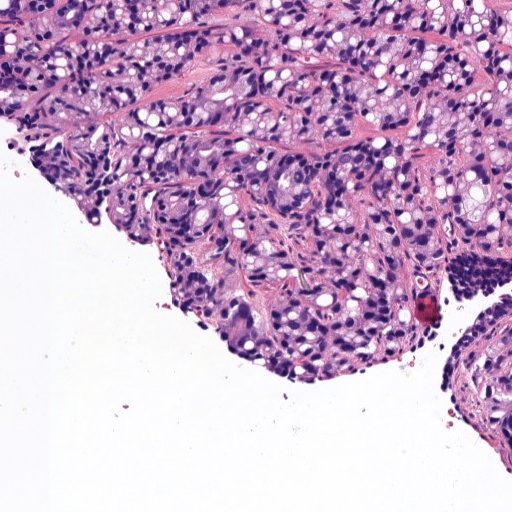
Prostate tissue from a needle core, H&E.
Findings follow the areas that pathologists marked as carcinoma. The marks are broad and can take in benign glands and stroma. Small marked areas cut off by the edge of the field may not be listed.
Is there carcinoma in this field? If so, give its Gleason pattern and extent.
Yes: adenocarcinoma, Gleason pattern 5.
Pattern 5 in about 20% of the tissue.